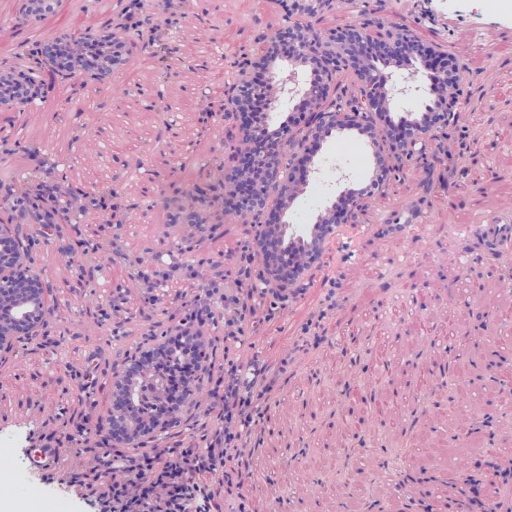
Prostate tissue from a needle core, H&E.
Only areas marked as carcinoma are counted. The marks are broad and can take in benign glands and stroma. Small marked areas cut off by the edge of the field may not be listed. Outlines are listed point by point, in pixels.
Benign prostatic tissue; no carcinoma.